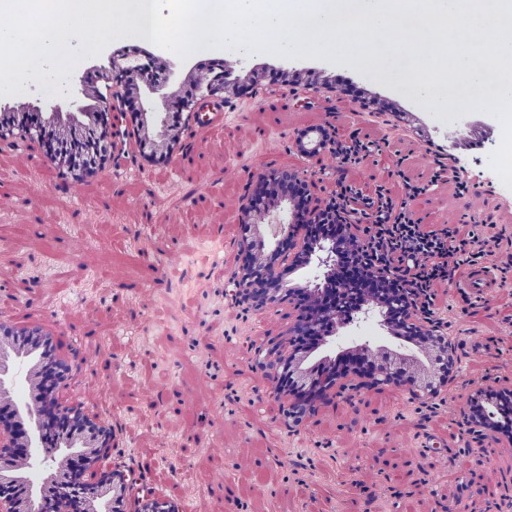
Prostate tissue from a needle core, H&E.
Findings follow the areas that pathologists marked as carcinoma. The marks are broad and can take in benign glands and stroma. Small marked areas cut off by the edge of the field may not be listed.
No carcinoma. Benign prostate.